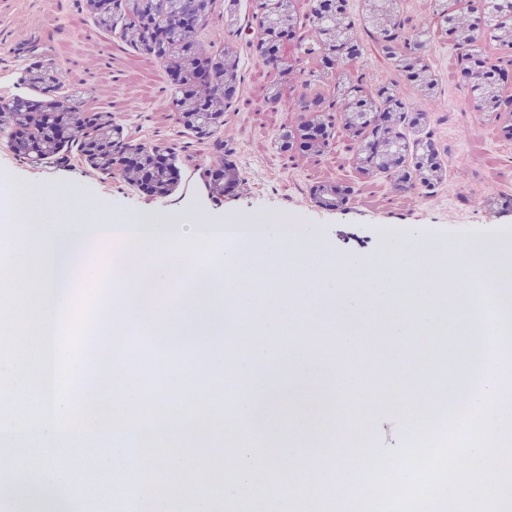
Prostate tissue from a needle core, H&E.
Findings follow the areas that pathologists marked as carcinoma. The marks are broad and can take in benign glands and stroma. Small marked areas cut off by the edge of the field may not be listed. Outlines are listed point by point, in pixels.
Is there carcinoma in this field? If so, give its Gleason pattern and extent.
Yes: adenocarcinoma, Gleason pattern 4.
Pattern 4 in about 90% of the tissue.
Pattern 4:
0,38 0,142 114,193 183,202 196,167 234,201 511,205 511,0 57,0 154,71 167,104 145,119 77,99 45,35